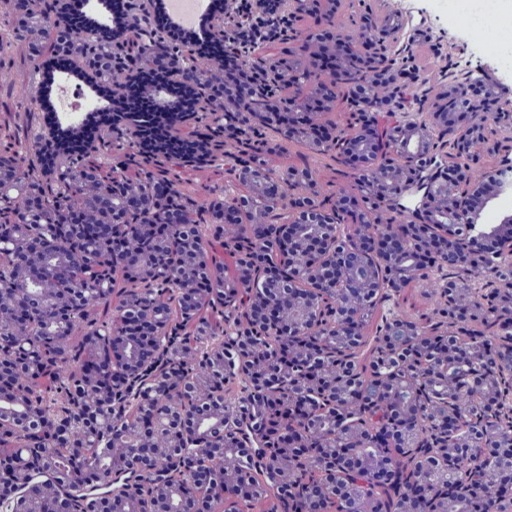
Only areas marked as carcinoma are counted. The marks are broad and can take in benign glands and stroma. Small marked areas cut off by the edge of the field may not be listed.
Prostate biopsy, hematoxylin and eosin, 10×.
Prostatic adenocarcinoma, Gleason pattern 4 in about 60% and pattern 5 in about 10% of the tissue.
Cribriform pattern: absent.